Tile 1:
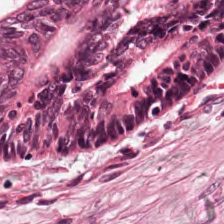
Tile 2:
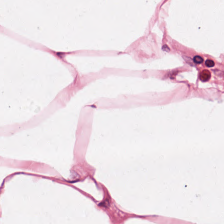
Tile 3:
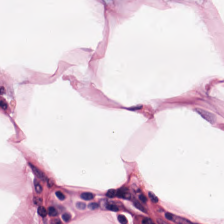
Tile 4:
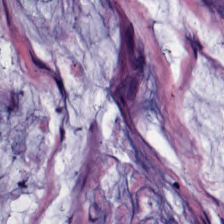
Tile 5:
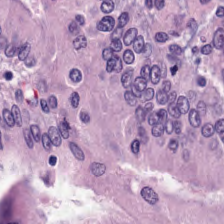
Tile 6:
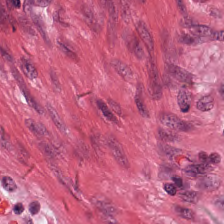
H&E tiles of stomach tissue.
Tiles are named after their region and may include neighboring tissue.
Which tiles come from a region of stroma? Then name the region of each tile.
None of them.
Tile 1: tumor epithelium.
Tile 2: adipose tissue.
Tile 3: adipose tissue.
Tile 4: mucus.
Tile 5: tumor epithelium.
Tile 6: muscle.